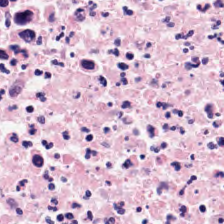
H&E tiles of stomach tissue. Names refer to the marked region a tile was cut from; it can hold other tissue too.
Debris.